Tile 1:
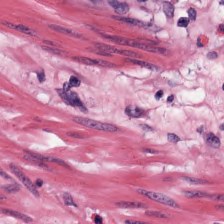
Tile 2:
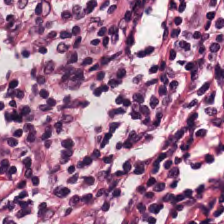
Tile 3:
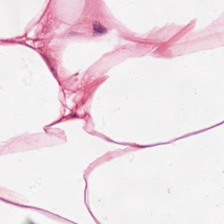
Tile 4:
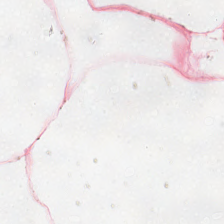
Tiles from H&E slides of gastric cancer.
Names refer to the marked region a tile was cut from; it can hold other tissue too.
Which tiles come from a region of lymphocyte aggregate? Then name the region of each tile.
Tile 2.
Tile 1: muscle.
Tile 2: lymphocyte aggregate.
Tile 3: adipose tissue.
Tile 4: adipose tissue.